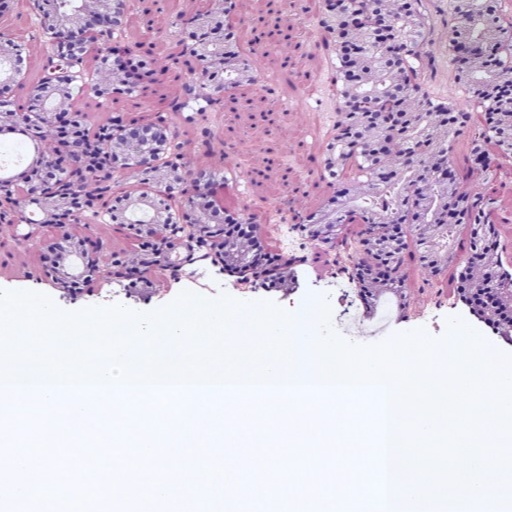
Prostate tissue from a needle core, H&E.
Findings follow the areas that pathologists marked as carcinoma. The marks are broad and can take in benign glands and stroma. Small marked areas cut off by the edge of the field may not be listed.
Prostatic adenocarcinoma, Gleason pattern 4 in about 35% and pattern 3 in under 5% of the tissue.